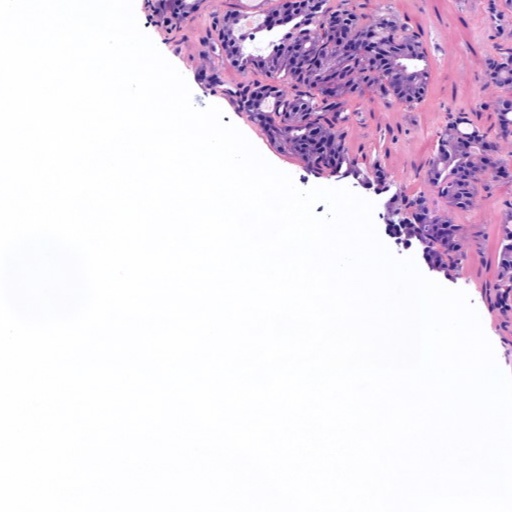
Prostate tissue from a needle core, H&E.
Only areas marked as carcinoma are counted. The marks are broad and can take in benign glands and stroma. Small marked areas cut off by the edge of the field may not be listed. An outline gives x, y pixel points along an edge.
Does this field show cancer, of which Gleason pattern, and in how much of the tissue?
Yes: prostatic adenocarcinoma, Gleason pattern 4.
Pattern 4 in about 90% of the tissue.
No cribriform glands.
Pattern 4:
172,0 239,117 408,200 511,338 511,0